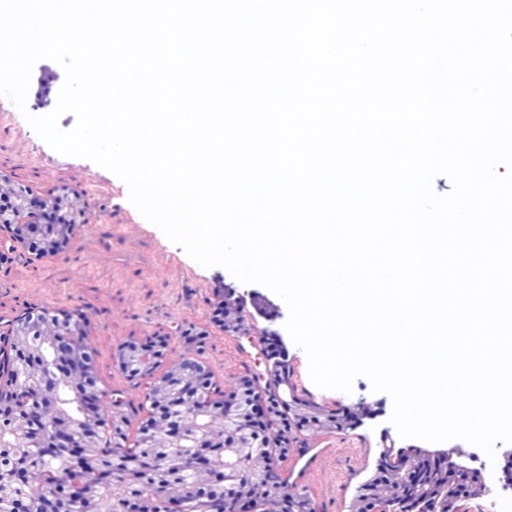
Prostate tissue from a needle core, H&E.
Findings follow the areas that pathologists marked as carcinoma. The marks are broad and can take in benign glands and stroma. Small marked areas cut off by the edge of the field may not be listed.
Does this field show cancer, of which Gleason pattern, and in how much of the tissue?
Yes: prostatic adenocarcinoma, Gleason pattern 4.
Pattern 4 in about 50% of the tissue.